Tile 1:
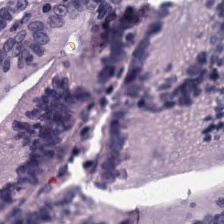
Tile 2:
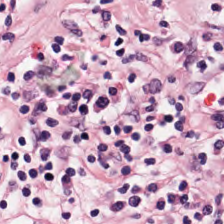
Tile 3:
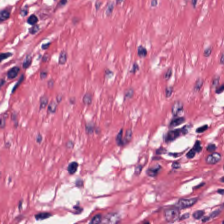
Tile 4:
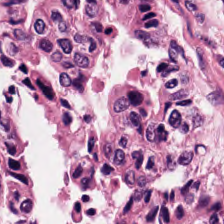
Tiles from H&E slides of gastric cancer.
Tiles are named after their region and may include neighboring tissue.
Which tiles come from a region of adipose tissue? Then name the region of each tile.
None of them.
Tile 1: tumor epithelium.
Tile 2: lymphocyte aggregate.
Tile 3: muscle.
Tile 4: tumor epithelium.